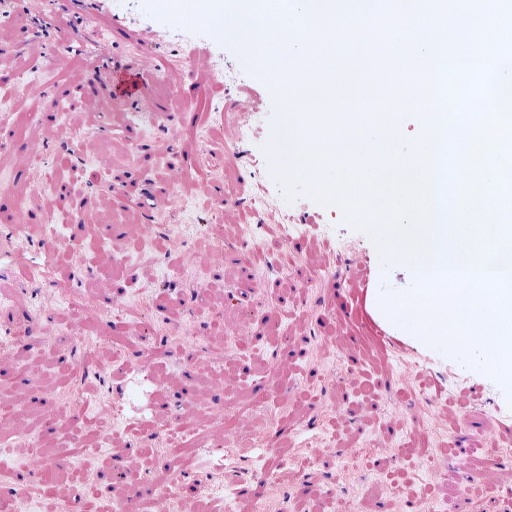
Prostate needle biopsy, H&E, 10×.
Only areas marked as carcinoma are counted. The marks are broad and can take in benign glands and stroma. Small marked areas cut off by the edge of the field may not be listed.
Benign prostatic tissue; no carcinoma.